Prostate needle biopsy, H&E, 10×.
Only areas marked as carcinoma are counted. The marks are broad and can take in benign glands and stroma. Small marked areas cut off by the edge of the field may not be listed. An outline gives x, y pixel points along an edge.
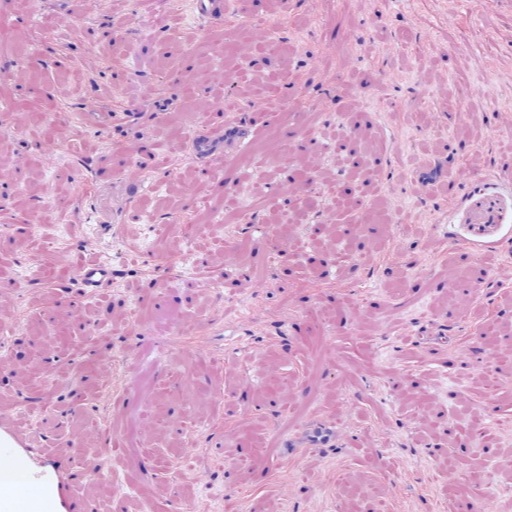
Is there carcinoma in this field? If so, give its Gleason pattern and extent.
No carcinoma. Benign prostate.